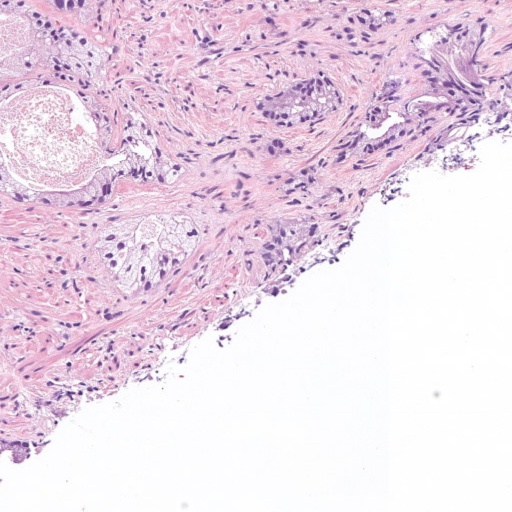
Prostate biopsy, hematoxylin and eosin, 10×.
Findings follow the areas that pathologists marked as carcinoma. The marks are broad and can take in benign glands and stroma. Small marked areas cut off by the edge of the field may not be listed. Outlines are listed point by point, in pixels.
Adenocarcinoma of the prostate, Gleason pattern 3 in about 30% and pattern 4 in about 15% of the tissue.
Pattern 3:
(0, 0) (0, 213) (104, 295) (147, 299) (207, 239) (196, 172) (164, 145) (103, 36) (34, 0)
Pattern 4:
(272, 0) (312, 13) (345, 46) (358, 75) (353, 146) (361, 154) (402, 156) (449, 140) (511, 83) (511, 0)